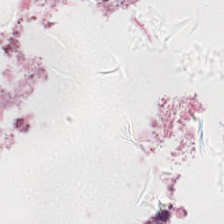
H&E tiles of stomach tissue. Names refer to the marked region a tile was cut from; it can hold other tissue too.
Tissue type: mucus.